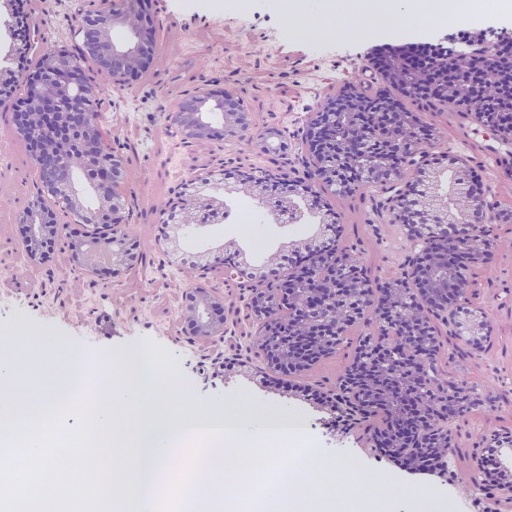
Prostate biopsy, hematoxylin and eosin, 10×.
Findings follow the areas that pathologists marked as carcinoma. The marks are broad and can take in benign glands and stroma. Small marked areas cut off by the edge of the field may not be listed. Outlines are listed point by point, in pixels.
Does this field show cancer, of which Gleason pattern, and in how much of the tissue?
Yes: prostatic adenocarcinoma, Gleason patterns 4 and 3.
Pattern 4 in about 40% and pattern 3 in about 35% of the tissue.
Pattern 4:
376,41 381,83 343,86 314,137 316,180 356,220 360,249 253,309 251,363 459,500 511,500 511,384 472,363 495,347 476,269 511,214 511,30 477,49
Pattern 3:
0,0 0,124 7,127 33,183 20,213 20,239 35,263 54,263 57,255 98,341 115,338 108,286 134,284 147,264 178,296 180,341 214,349 229,338 228,285 277,288 311,268 344,260 351,225 341,205 304,185 300,167 306,142 300,127 251,113 227,70 207,70 191,80 172,108 159,151 204,151 207,160 184,170 161,196 163,212 150,239 131,244 129,183 136,151 114,151 98,133 96,112 114,89 139,89 153,76 157,61 151,30 165,13 155,0 98,0 88,24 38,59 43,37 24,0